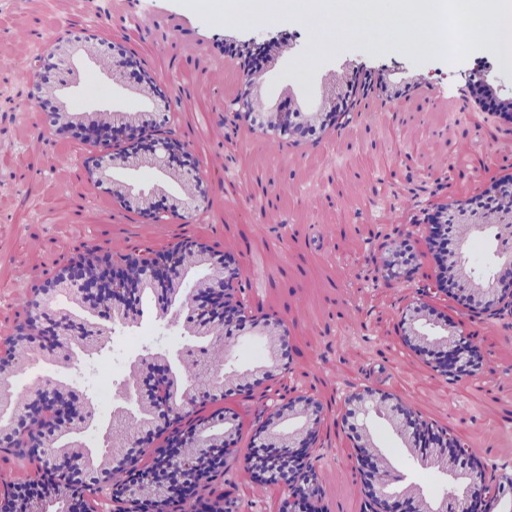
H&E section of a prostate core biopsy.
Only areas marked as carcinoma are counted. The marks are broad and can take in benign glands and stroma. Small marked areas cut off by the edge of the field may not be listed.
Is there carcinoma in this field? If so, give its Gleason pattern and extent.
No carcinoma. Benign prostate.